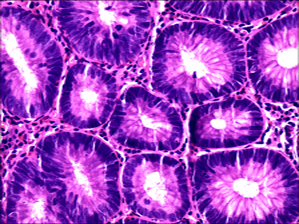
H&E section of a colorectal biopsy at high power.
Diagnosis: low-grade dysplasia (intraepithelial neoplasia).